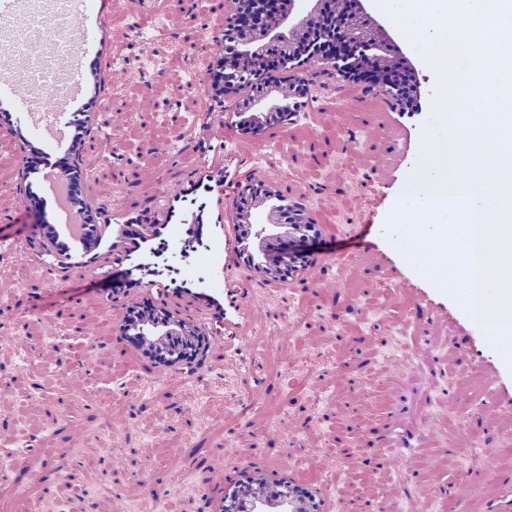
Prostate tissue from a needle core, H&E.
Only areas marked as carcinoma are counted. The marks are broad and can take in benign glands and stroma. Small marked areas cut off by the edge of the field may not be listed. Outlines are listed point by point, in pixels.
Benign prostatic tissue; no carcinoma.